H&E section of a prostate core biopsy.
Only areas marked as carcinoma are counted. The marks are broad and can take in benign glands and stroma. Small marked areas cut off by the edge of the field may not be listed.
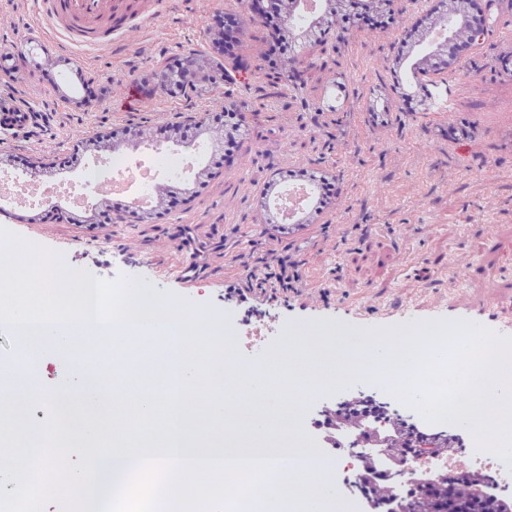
Diagnosis: adenocarcinoma of the prostate
Gleason pattern 3: about 20% of the tissue
Gleason pattern 4: about 10% of the tissue